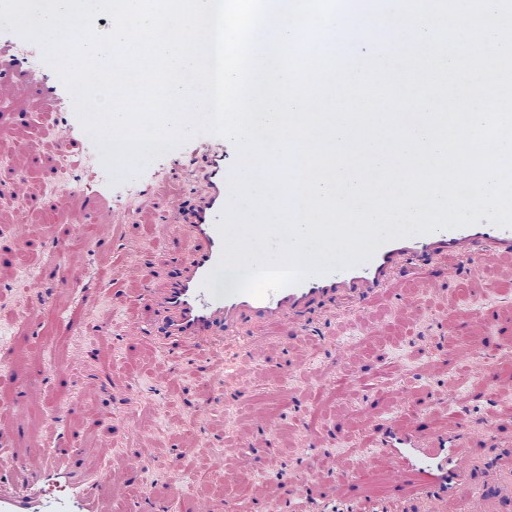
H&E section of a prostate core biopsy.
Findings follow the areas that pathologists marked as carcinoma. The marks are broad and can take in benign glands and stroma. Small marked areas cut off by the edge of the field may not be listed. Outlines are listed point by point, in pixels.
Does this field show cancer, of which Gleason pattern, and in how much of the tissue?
No carcinoma. Benign prostate.